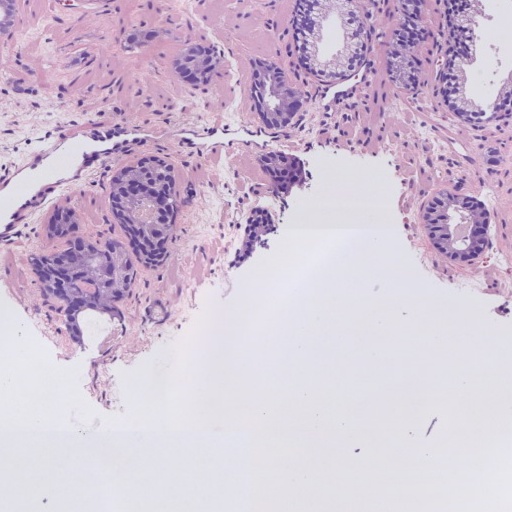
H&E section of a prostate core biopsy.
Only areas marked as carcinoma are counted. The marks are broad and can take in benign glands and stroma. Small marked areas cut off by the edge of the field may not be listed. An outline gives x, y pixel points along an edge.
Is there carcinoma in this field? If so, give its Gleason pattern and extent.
Yes: adenocarcinoma, Gleason pattern 3.
Pattern 3 in about 60% of the tissue.
Pattern 3:
0,175 0,194 67,143 79,144 79,160 69,174 41,182 0,220 0,259 43,226 41,257 20,263 16,279 55,313 53,338 60,358 69,363 85,357 85,379 112,370 132,330 138,339 158,339 174,328 176,243 205,202 203,183 193,176 188,155 212,123 218,77 232,59 254,77 247,167 260,193 238,214 214,255 214,272 225,269 232,280 257,252 271,248 283,203 308,182 310,164 291,156 284,144 285,135 310,116 315,90 358,89 370,78 379,78 397,104 427,99 469,143 466,165 449,162 412,225 410,245 417,257 448,274 495,261 500,255 496,197 509,177 507,153 498,142 511,126 511,66 504,65 502,49 491,41 487,48 493,69 487,83 492,98 476,100 469,94 481,24 496,18 487,10 487,0 275,0 277,8 292,15 267,48 236,49 198,43 186,34 184,14 136,19 136,0 75,0 106,10 119,36 119,56 170,56 173,85 203,109 203,120 187,132 141,131 126,123 56,132